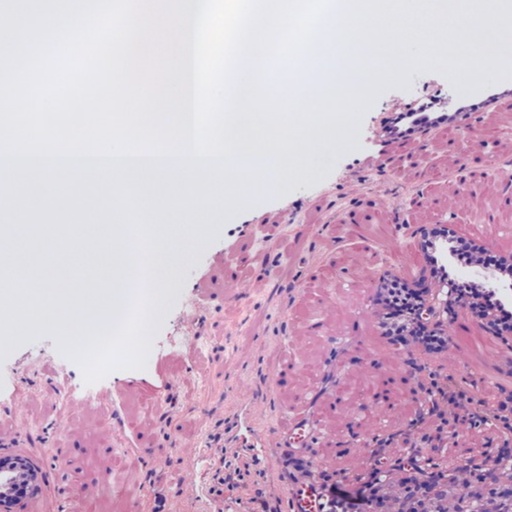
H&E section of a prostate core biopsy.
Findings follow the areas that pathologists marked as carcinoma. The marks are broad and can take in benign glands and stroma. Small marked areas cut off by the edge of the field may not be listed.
No carcinoma. Benign prostate.